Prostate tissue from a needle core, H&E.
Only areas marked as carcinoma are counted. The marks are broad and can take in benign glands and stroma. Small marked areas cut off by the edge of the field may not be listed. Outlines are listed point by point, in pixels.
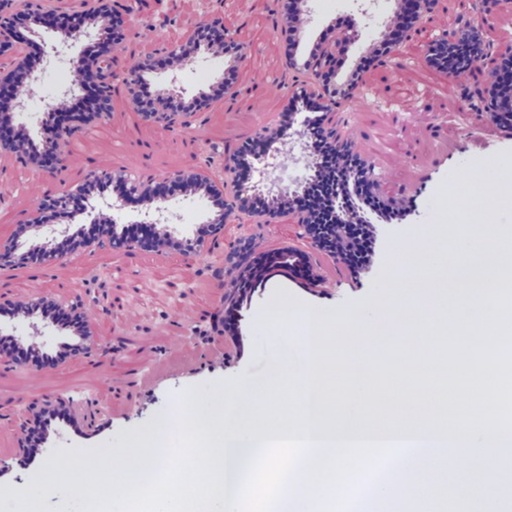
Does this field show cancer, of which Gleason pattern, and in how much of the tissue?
No carcinoma. Benign prostate.